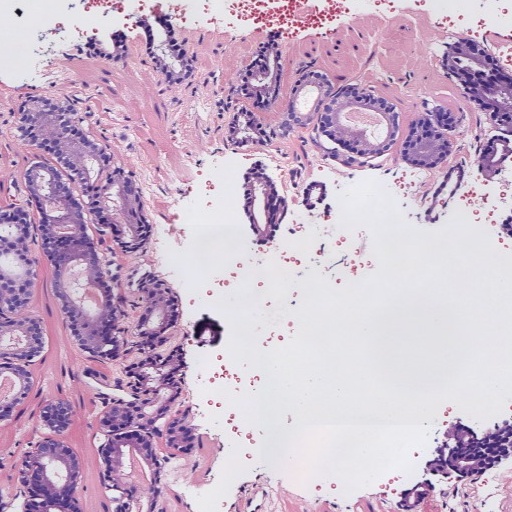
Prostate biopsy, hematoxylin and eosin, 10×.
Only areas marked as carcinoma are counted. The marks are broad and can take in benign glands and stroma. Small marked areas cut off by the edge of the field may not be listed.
Adenocarcinoma of the prostate, Gleason pattern 3 in about 80% of the tissue.